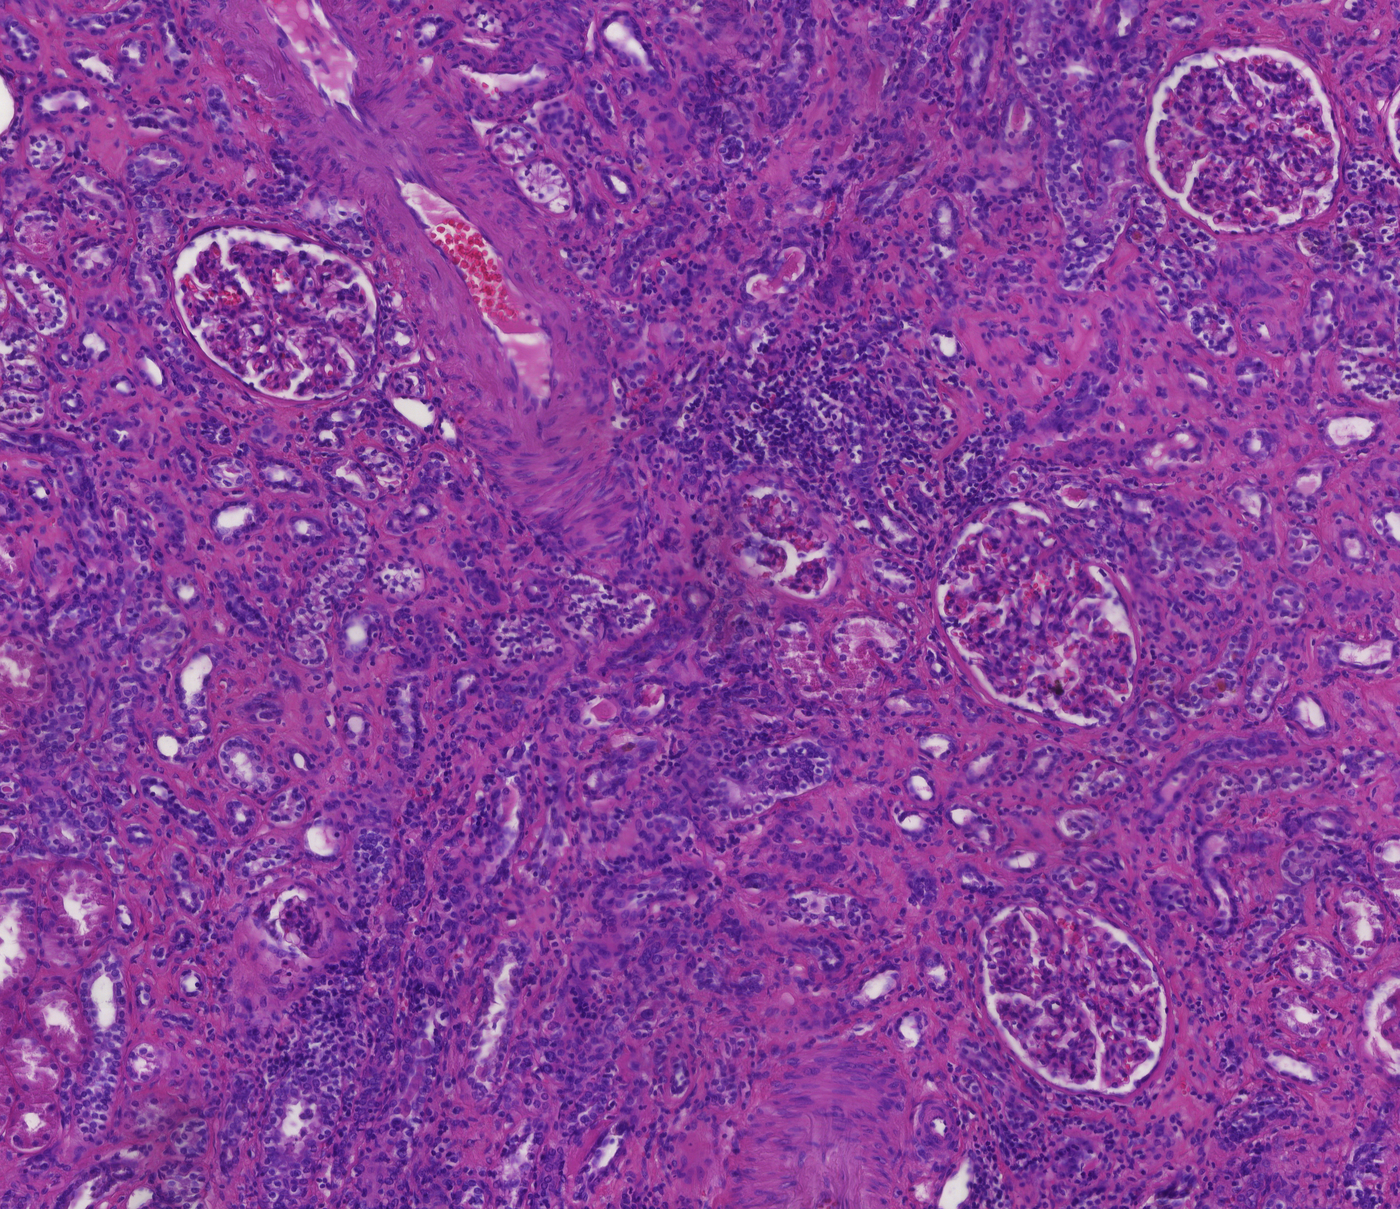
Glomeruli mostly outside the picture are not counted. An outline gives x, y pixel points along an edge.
Renal histology, hematoxylin and eosin.
4 glomeruli, none sclerosed.
Normal:
- 180,245 168,280 176,317 200,350 241,388 269,398 318,400 348,390 369,371 382,333 384,303 378,278 361,260 328,245 251,227 206,230
- 1002,497 965,524 942,561 932,599 938,640 967,675 1022,719 1067,734 1108,726 1130,706 1144,668 1144,628 1134,600 1056,506
- 990,915 979,939 977,989 981,1007 1010,1057 1040,1082 1117,1097 1144,1086 1165,1060 1175,1029 1173,996 1150,948 1111,918 1085,909 1076,912 1047,899 1030,899
- 1172,62 1145,129 1147,166 1167,197 1215,227 1238,231 1296,224 1329,210 1343,171 1339,118 1310,63 1287,51 1217,40 1199,43